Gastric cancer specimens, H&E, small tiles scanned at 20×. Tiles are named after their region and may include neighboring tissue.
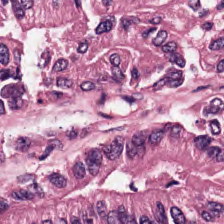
Tumor epithelium.
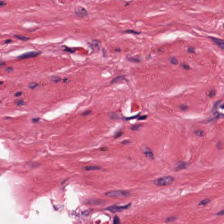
Smooth muscle.
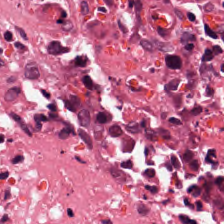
Debris.
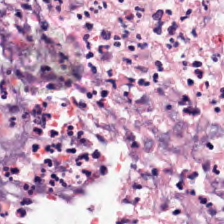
Debris.
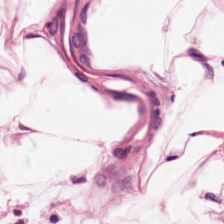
Adipose tissue.
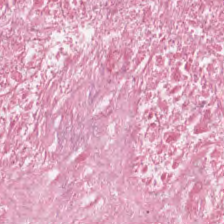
Debris.